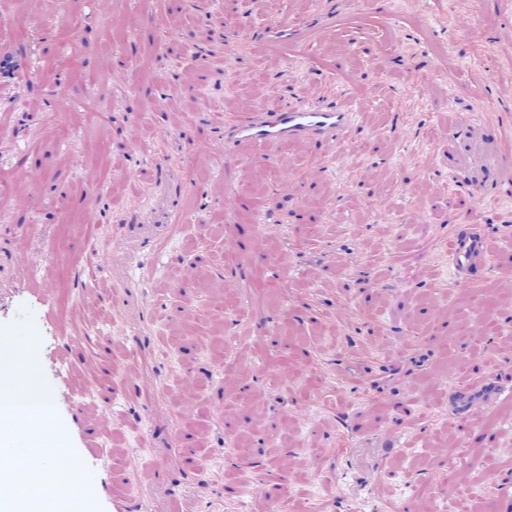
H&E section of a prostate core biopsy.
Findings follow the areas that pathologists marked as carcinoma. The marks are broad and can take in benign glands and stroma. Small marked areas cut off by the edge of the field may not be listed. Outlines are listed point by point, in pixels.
Benign prostatic tissue; no carcinoma.